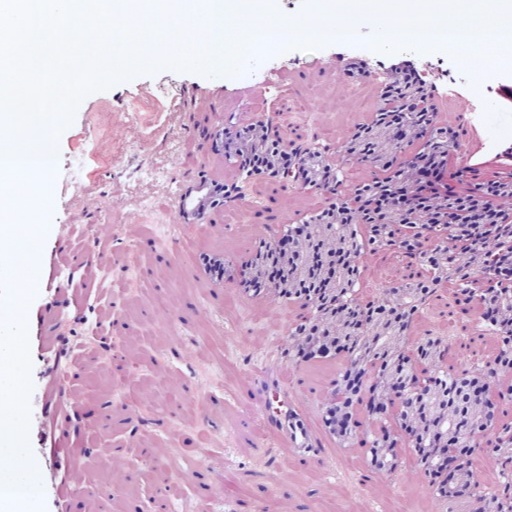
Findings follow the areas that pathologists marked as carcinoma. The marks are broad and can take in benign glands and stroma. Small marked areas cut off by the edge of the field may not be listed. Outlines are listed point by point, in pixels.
Prostate biopsy, hematoxylin and eosin, 10×.
Diagnosis: adenocarcinoma of the prostate
Gleason pattern 4: about 40% of the tissue
Pattern 4:
461,124 322,209 285,210 238,250 199,251 183,281 272,333 270,358 313,398 325,449 471,511 488,496 487,450 511,407 511,156 456,180 480,141